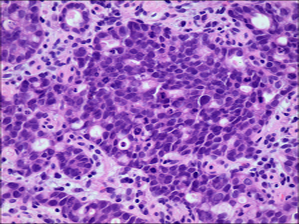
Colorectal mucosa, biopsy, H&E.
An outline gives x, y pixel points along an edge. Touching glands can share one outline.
Tumor epithelium:
0,0 0,60 9,62 27,58 44,38 35,0
0,94 0,151 14,145 13,171 28,175 53,163 70,177 87,175 91,160 65,139 76,134 119,164 142,169 151,193 186,207 195,223 230,223 210,207 240,192 261,200 263,180 247,169 212,174 207,162 255,158 251,139 271,107 268,93 298,84 298,2 235,0 229,14 253,35 228,45 139,19 123,26 123,0 69,0 60,25 91,41 73,44 77,65 68,82 44,72 23,81 10,100
0,180 0,197 18,197 25,202 31,201 34,207 42,202 61,207 63,215 75,223 125,223 128,219 126,212 109,201 97,199 79,201 68,195 62,187 46,186 37,192 20,187 16,183
The findings are those of adenocarcinoma.